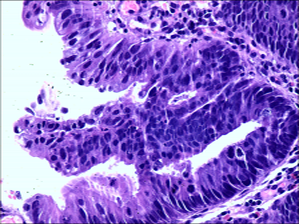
Colorectal biopsy, H&E, 400×.
This is adenocarcinoma.